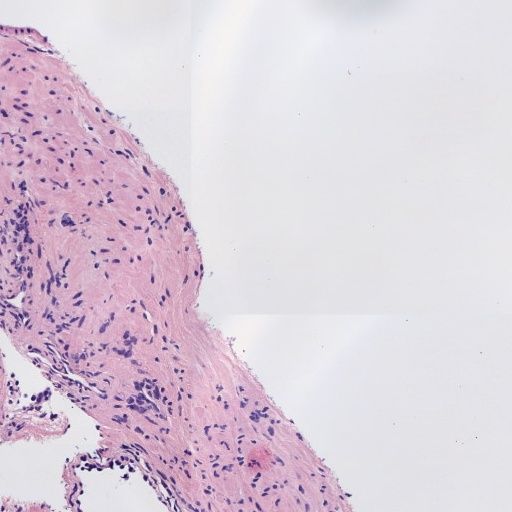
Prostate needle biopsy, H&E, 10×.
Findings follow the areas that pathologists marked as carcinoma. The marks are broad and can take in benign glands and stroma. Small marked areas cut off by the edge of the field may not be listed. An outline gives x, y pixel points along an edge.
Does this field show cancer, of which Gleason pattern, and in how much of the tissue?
Benign prostatic tissue; no carcinoma.